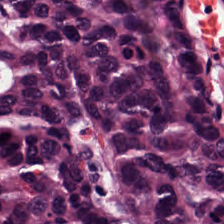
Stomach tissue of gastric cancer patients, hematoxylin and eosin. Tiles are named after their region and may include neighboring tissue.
Tumor epithelium.